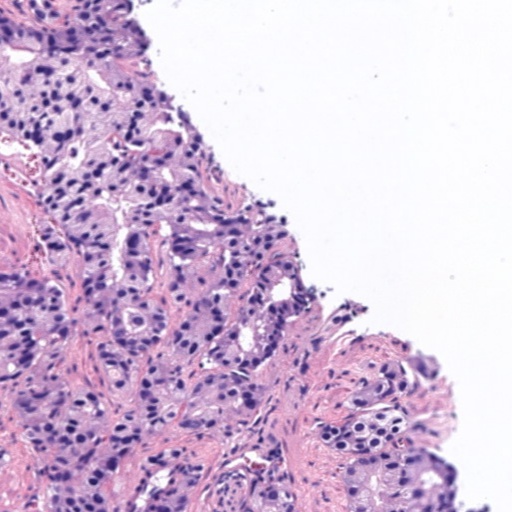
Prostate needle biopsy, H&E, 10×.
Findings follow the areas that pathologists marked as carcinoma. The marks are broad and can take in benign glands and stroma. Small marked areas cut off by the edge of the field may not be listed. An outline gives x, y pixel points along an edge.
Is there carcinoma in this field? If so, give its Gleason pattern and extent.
Yes: adenocarcinoma, Gleason pattern 4.
Pattern 4 in about 30% of the tissue.
Cribriform pattern: absent.
Pattern 4:
0,7 0,134 44,173 37,210 49,271 65,279 79,254 93,264 76,327 108,342 92,360 111,390 132,393 185,317 172,289 180,242 226,251 245,223 204,180 196,139 167,97 101,77 43,27